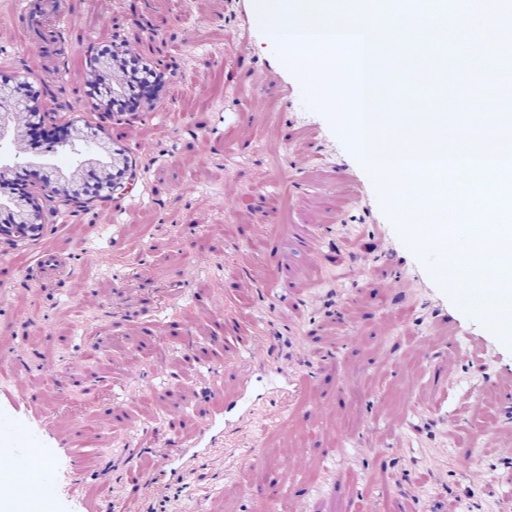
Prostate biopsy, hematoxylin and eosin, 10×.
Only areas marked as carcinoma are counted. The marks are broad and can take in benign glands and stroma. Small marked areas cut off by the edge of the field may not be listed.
Benign prostatic tissue; no carcinoma.